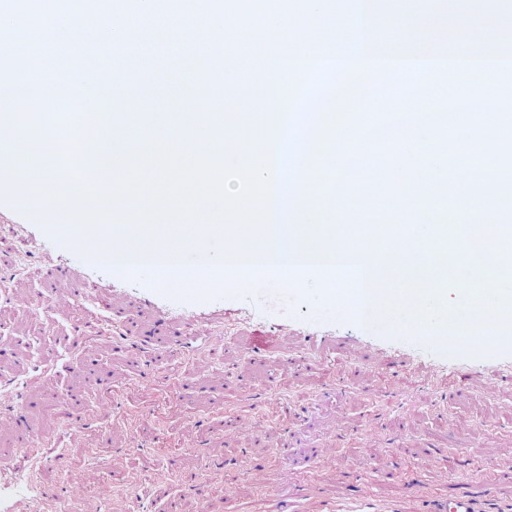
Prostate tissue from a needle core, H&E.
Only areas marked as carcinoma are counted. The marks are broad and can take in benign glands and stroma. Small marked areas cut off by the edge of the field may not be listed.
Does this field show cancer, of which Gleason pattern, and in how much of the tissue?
No carcinoma. Benign prostate.